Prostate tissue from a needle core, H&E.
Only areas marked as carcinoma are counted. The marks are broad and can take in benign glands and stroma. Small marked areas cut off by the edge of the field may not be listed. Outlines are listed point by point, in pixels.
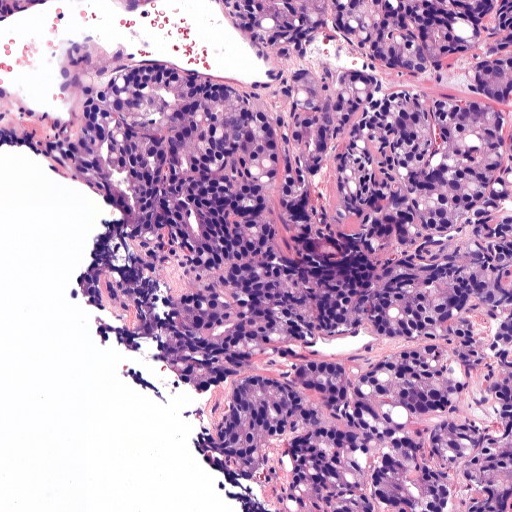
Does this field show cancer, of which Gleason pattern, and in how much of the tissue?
Yes: adenocarcinoma, Gleason pattern 4.
Pattern 4 in about 45% of the tissue.
Cribriform pattern: absent.
Pattern 4:
(511, 350) (511, 117) (500, 121) (489, 105) (511, 115) (511, 52) (473, 57) (477, 100) (385, 88) (359, 67) (324, 81) (312, 68) (301, 69) (288, 83) (284, 110) (271, 115) (253, 110) (246, 95) (220, 81) (201, 86) (164, 141) (166, 178) (209, 178) (228, 159) (245, 187) (271, 185) (283, 200) (297, 202) (316, 173) (328, 171) (349, 212) (364, 220) (364, 250) (387, 268) (363, 305) (364, 332) (381, 344) (408, 342) (471, 305) (494, 304) (506, 310) (492, 325) (497, 354)
(215, 0) (238, 36) (259, 46) (283, 45) (293, 59) (324, 16) (381, 68) (409, 79) (476, 47) (492, 0)
(478, 319) (465, 319) (440, 344) (421, 344) (367, 364) (353, 377) (341, 422) (300, 431) (279, 446) (273, 458) (284, 488) (277, 511) (303, 511) (307, 502) (317, 511) (372, 511) (367, 469) (379, 439) (400, 434) (427, 442) (431, 455) (460, 469) (474, 496) (457, 511) (511, 511) (511, 373) (494, 377) (485, 390) (503, 419) (500, 431) (491, 435) (470, 415) (437, 421) (487, 374) (479, 356)